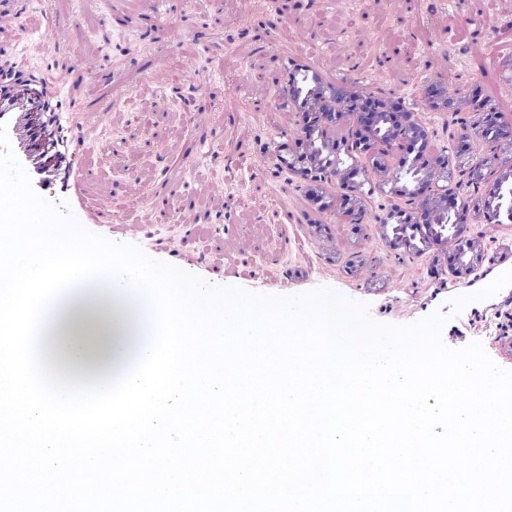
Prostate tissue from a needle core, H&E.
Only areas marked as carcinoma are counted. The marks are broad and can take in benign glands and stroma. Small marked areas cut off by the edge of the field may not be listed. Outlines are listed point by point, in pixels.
Diagnosis: adenocarcinoma of the prostate
Gleason pattern 3: about 45% of the tissue
Pattern 3:
(511, 0) (400, 74) (309, 52) (259, 64) (244, 145) (299, 287) (332, 280) (410, 319) (511, 265)
(511, 287) (499, 300) (473, 305) (464, 320) (454, 322) (446, 330) (447, 340) (454, 346) (462, 344) (469, 336) (485, 336) (486, 344) (506, 365) (511, 365)